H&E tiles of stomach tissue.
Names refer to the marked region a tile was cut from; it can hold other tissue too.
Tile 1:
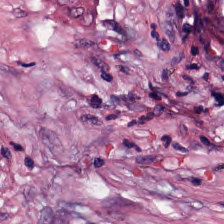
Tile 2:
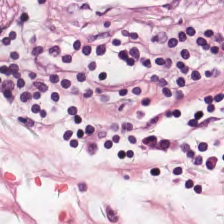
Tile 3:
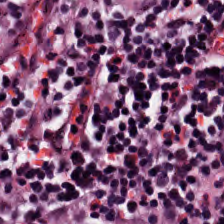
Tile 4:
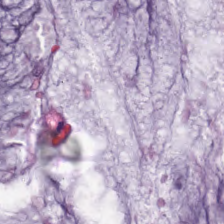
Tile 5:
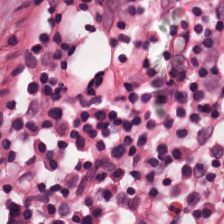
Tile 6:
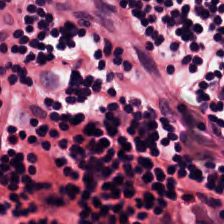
Tile 1: stroma.
Tile 2: lymphocyte aggregate.
Tile 3: lymphocyte aggregate.
Tile 4: mucin.
Tile 5: lymphocyte aggregate.
Tile 6: lymphocyte aggregate.